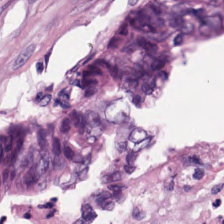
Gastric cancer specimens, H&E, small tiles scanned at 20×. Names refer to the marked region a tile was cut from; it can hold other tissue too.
Region of tumor epithelium.